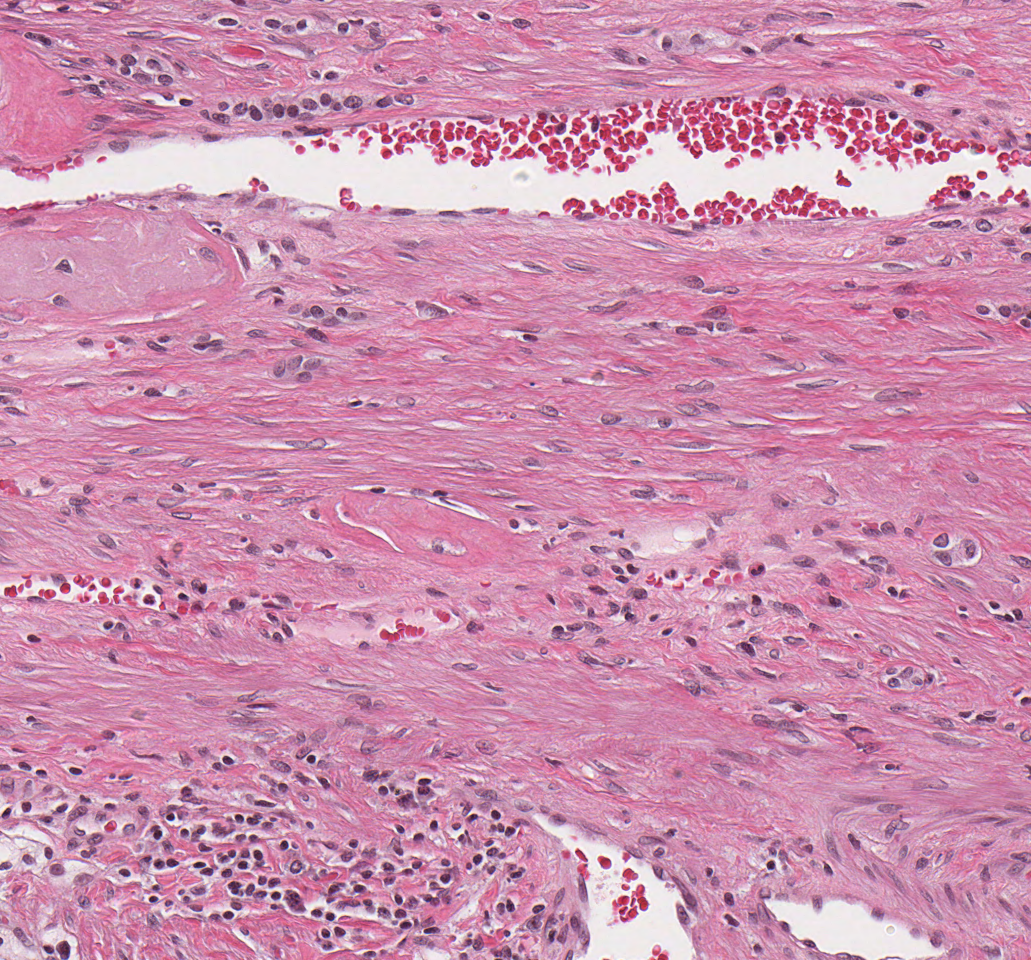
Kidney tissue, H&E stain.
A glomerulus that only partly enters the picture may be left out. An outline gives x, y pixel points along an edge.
No glomeruli in this field.